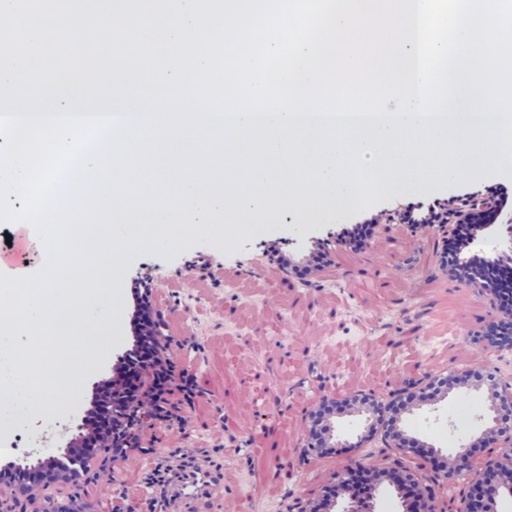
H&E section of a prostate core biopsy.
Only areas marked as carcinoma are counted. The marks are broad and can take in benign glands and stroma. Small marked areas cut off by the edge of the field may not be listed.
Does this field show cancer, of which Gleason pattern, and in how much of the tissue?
Benign prostatic tissue; no carcinoma.